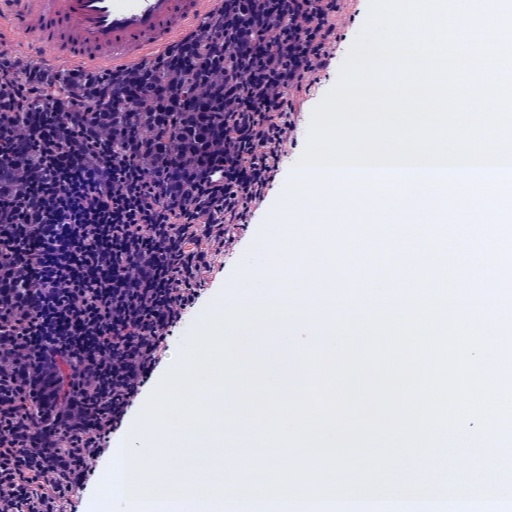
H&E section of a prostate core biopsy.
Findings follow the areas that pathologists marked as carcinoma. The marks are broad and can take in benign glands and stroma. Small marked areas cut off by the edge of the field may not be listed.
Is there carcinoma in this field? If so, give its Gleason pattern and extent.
Yes: adenocarcinoma, Gleason pattern 5.
Pattern 5 in about 80% of the tissue.